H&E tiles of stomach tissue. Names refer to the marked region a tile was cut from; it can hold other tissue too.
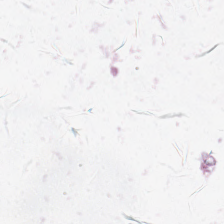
Mucus.
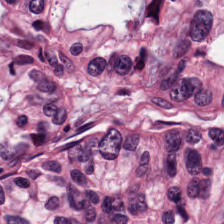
Tumor epithelium.
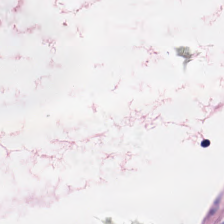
Mucus.
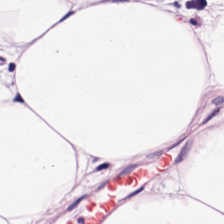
Adipose tissue.
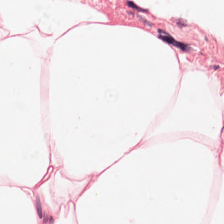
Adipose tissue.
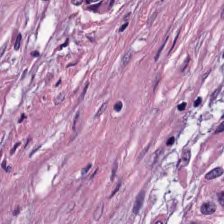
Stroma.